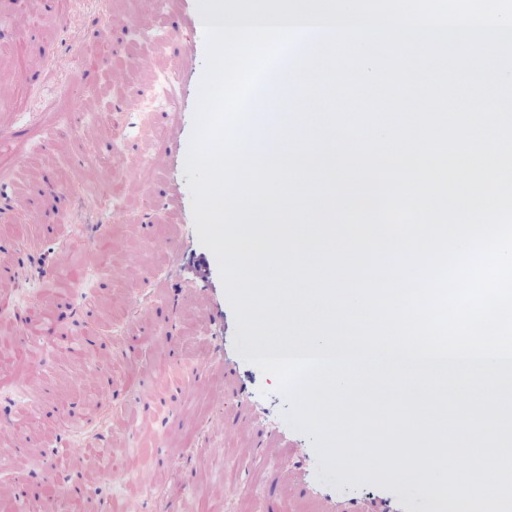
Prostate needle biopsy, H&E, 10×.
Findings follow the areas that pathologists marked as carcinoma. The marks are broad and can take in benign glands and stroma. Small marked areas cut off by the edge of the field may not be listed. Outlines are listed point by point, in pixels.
Benign prostatic tissue; no carcinoma.